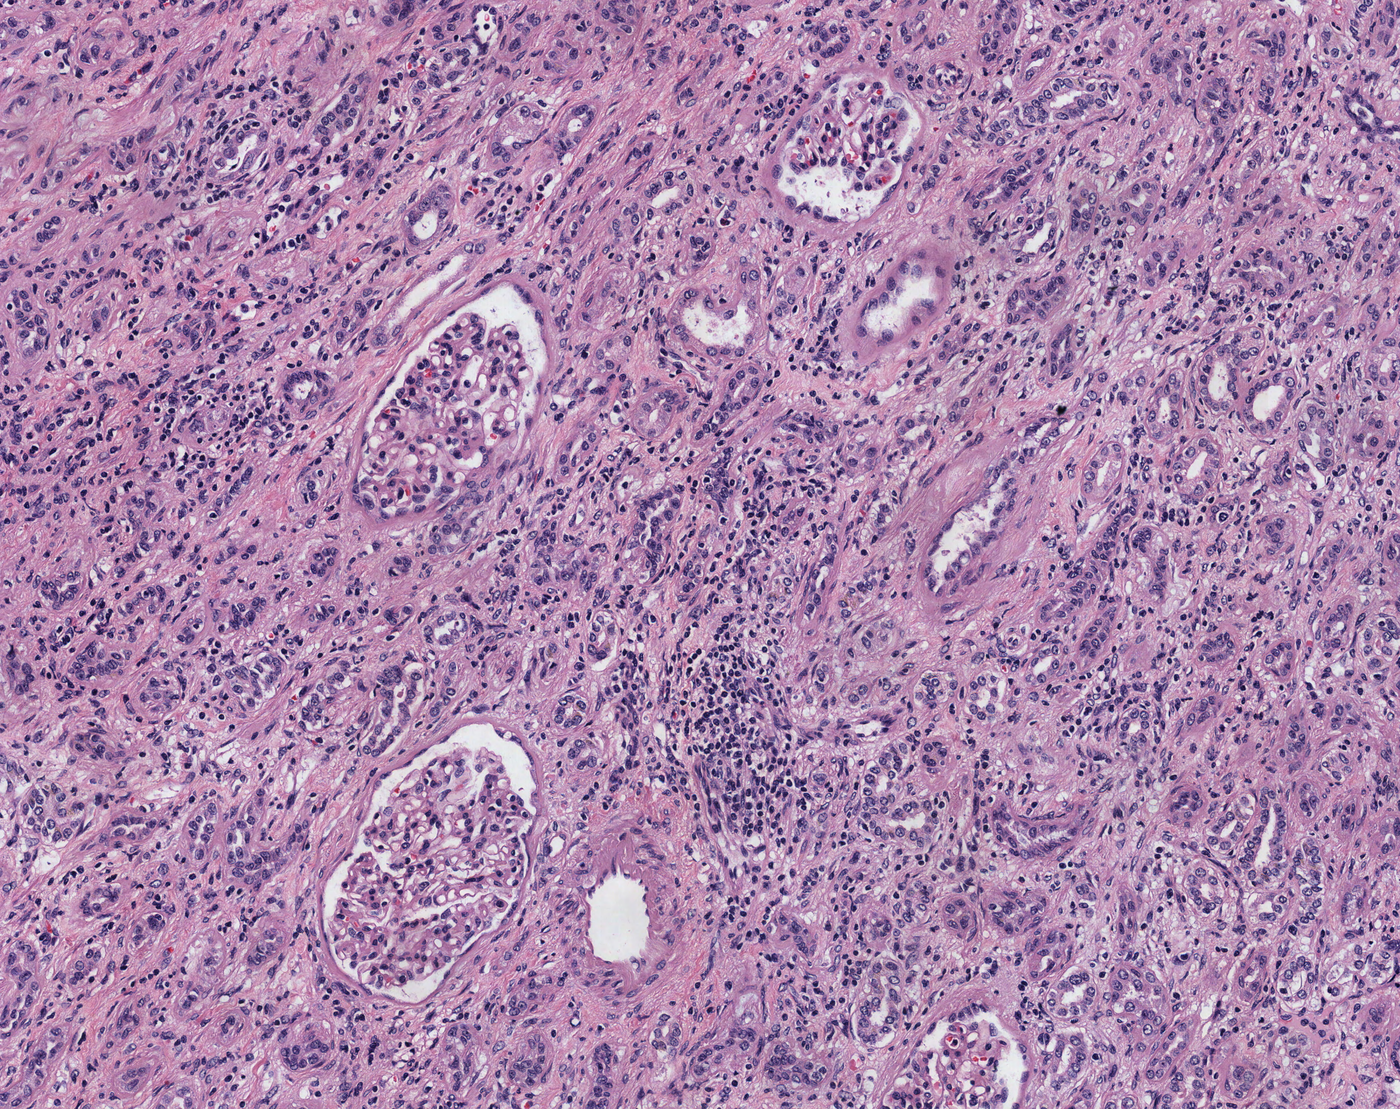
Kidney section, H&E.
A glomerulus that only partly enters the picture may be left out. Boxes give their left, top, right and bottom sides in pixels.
4 glomeruli, none sclerotic.
Non-sclerosed:
- left=303, top=715, right=553, bottom=1006
- left=337, top=275, right=562, bottom=529
- left=762, top=65, right=930, bottom=221
- left=876, top=998, right=1033, bottom=1108 (cut by the edge)